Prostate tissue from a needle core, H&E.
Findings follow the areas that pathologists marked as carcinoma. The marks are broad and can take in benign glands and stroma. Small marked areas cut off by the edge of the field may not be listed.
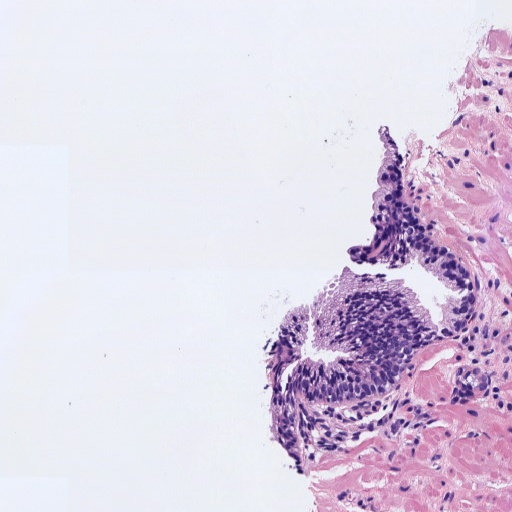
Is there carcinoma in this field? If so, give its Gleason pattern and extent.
Benign prostatic tissue; no carcinoma.